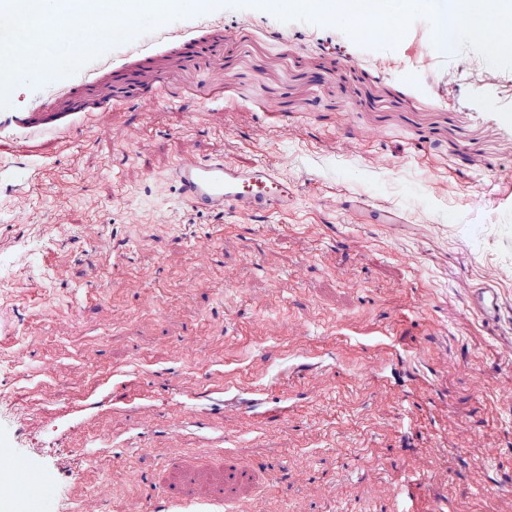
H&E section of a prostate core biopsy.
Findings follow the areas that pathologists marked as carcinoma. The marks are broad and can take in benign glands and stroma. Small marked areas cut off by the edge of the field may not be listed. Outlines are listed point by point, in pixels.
Benign prostatic tissue; no carcinoma.